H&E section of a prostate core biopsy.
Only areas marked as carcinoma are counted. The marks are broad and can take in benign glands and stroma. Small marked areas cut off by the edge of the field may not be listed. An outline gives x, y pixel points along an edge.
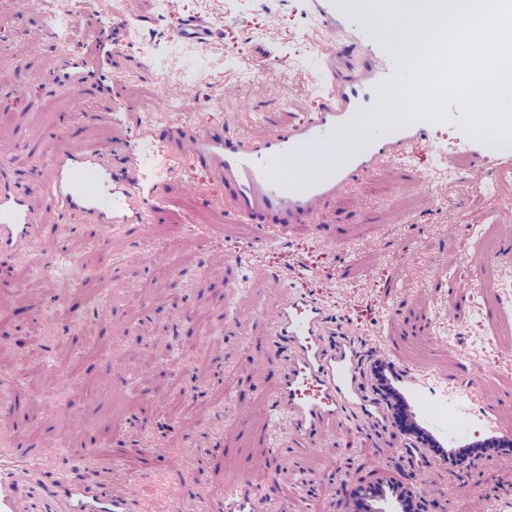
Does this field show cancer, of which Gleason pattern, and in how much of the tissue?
Benign prostatic tissue; no carcinoma.